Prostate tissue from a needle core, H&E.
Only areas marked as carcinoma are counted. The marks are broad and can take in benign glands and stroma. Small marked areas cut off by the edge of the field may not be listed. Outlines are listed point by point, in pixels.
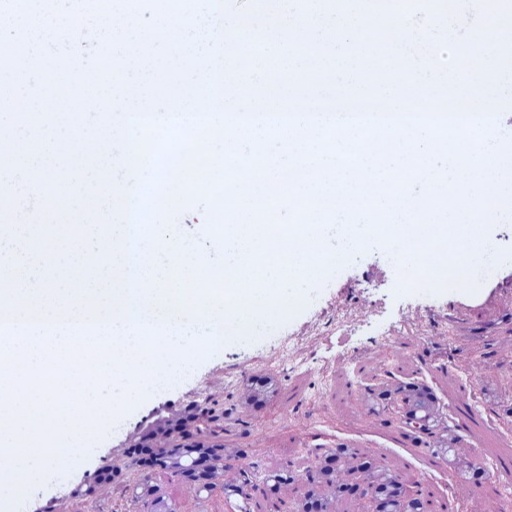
Adenocarcinoma of the prostate, Gleason pattern 4 in about 60% of the tissue.
Cribriform pattern: absent.
Pattern 4:
(480, 448) (418, 381) (307, 368) (207, 394) (35, 511) (480, 511)